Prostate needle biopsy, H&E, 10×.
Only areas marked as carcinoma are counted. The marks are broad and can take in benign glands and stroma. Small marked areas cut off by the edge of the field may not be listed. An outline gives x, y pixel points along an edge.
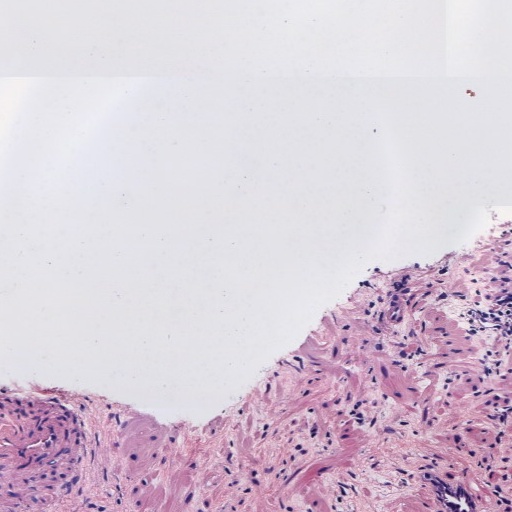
Benign prostatic tissue; no carcinoma.